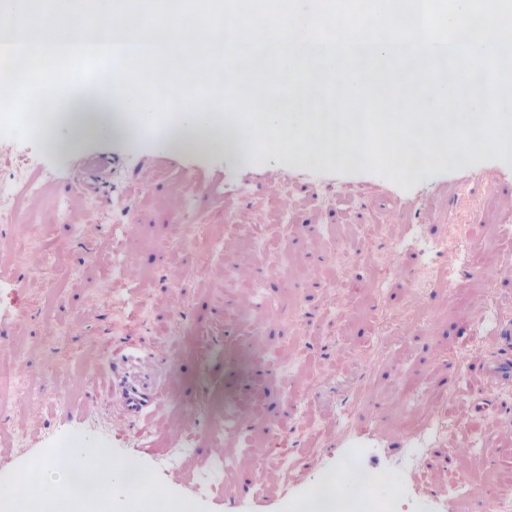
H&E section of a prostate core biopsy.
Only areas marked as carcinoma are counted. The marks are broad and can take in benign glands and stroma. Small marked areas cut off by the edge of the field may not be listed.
Benign prostatic tissue; no carcinoma.